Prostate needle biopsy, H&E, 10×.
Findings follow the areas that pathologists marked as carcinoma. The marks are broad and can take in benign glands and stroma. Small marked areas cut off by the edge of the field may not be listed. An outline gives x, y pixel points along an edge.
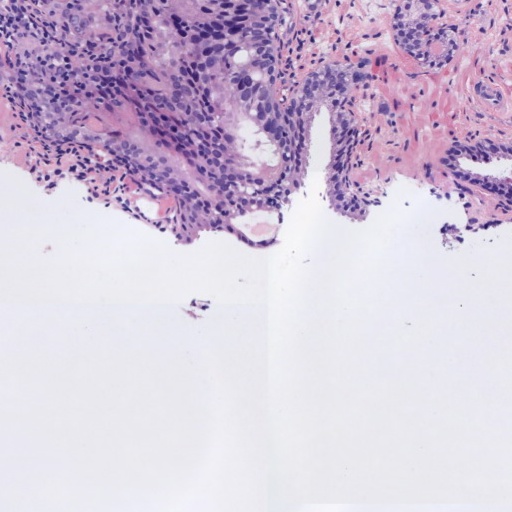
Diagnosis: adenocarcinoma of the prostate
Gleason pattern 3: about 5% of the tissue
Pattern 3:
(511, 134) (473, 135) (441, 144) (430, 174) (450, 202) (511, 218)